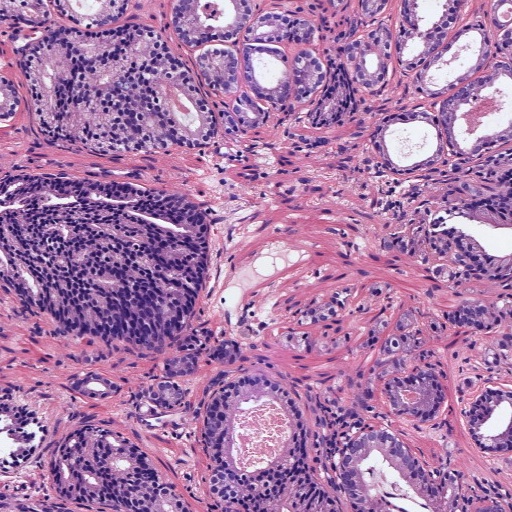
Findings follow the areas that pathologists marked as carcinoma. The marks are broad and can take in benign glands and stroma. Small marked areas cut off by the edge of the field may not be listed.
H&E section of a prostate core biopsy.
Diagnosis: adenocarcinoma of the prostate
Gleason pattern 4: about 25% of the tissue
Gleason pattern 3: about 20% of the tissue
There is a cribriform component.